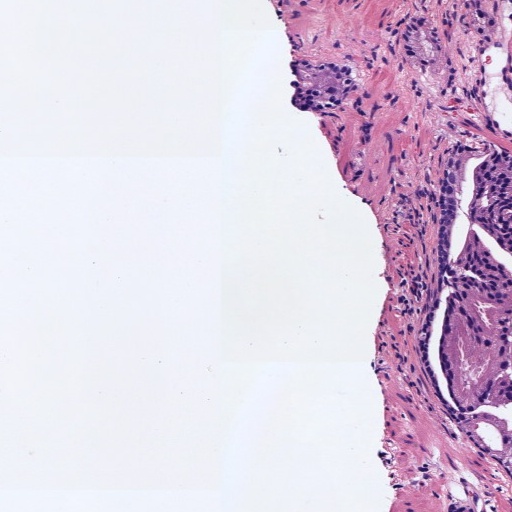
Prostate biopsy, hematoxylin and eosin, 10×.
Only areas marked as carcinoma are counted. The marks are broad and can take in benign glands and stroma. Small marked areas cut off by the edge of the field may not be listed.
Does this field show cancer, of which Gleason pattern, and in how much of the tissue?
Yes: adenocarcinoma, Gleason pattern 4.
Pattern 4 in about 30% of the tissue.